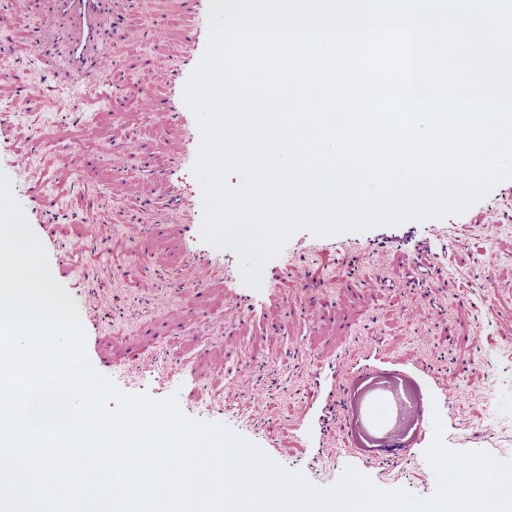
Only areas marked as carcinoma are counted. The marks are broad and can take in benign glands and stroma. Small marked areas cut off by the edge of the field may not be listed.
H&E section of a prostate core biopsy.
Benign prostatic tissue; no carcinoma.